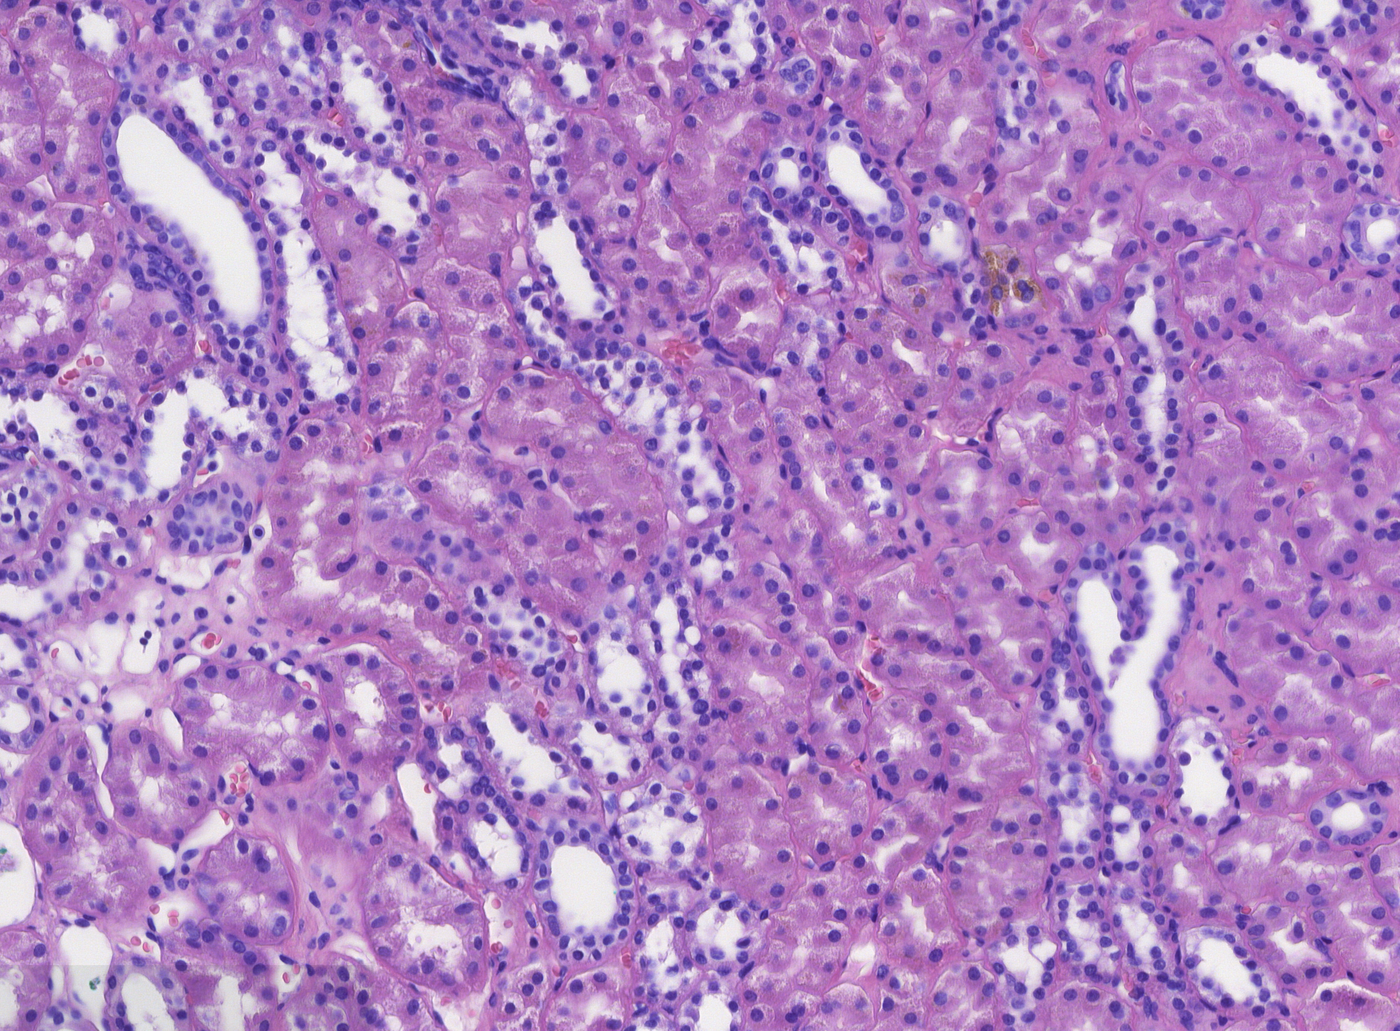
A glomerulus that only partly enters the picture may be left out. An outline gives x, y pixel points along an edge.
Renal histology, H&E.
No glomeruli in this field.